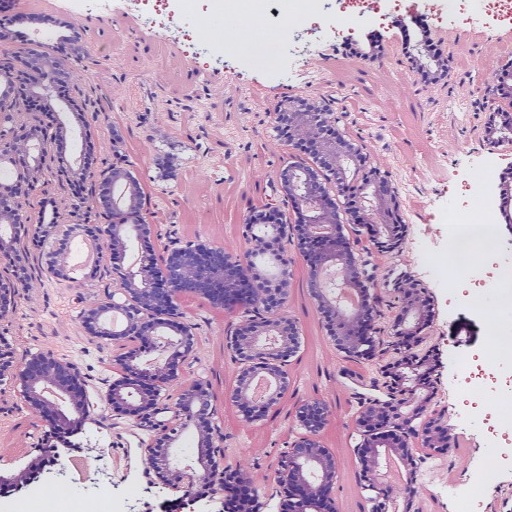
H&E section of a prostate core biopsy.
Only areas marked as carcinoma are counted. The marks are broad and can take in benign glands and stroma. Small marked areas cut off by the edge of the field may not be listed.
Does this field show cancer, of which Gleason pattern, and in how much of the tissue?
Yes: prostatic adenocarcinoma, Gleason pattern 3.
Pattern 3 in nearly all of the tissue.